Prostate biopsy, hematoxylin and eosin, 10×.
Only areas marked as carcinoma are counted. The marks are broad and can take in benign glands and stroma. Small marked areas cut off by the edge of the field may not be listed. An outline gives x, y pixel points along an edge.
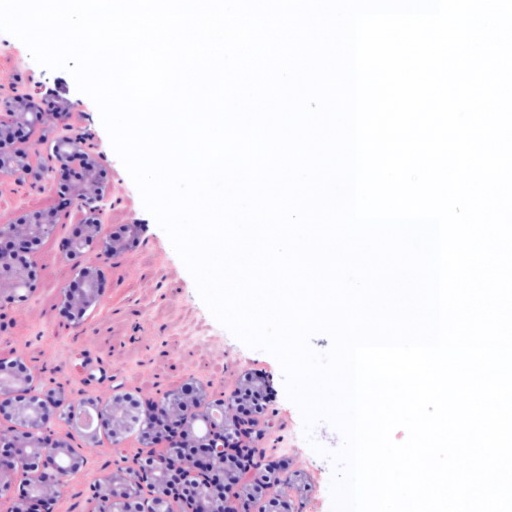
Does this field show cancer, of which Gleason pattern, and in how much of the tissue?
Yes: prostatic adenocarcinoma, Gleason pattern 4.
Pattern 4 in about 75% of the tissue.
Pattern 4:
25,74 0,111 0,511 316,510 317,479 267,458 277,387 265,368 238,375 222,400 188,380 151,395 78,395 15,348 46,286 62,281 72,318 92,326 117,277 154,247 122,214 122,177 102,140 72,120 45,71